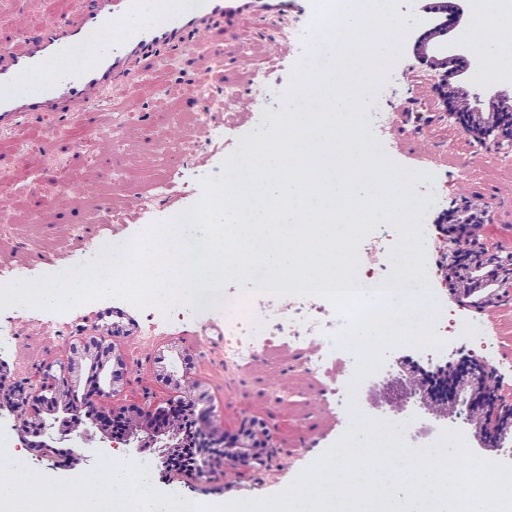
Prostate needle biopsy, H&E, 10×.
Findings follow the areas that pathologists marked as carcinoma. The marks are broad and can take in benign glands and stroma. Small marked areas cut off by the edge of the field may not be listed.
Benign prostatic tissue; no carcinoma.